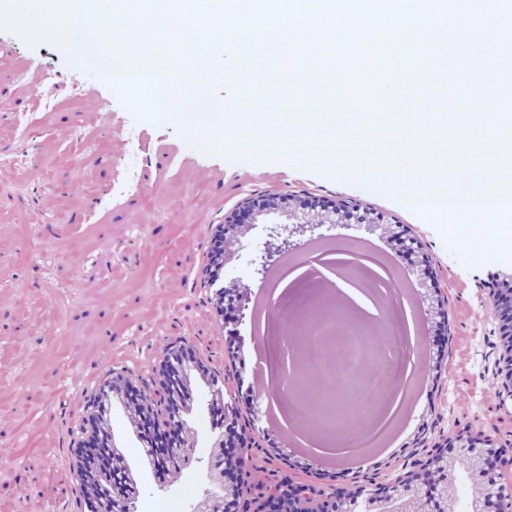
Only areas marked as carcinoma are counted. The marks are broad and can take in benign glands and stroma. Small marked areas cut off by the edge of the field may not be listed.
Prostate needle biopsy, H&E, 10×.
Benign prostatic tissue; no carcinoma.